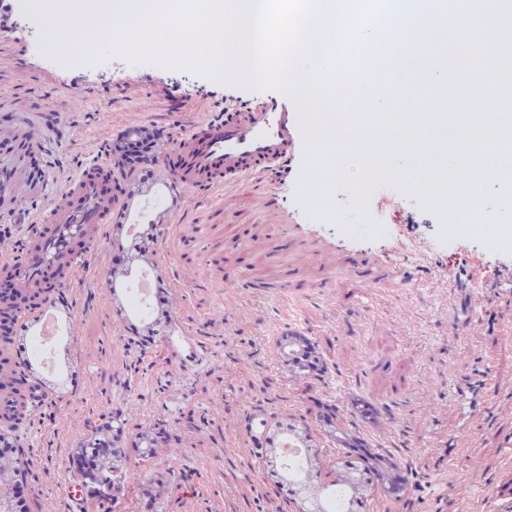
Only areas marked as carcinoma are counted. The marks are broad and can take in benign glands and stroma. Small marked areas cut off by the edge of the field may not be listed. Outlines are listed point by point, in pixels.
Prostate needle biopsy, H&E, 10×.
Diagnosis: prostatic adenocarcinoma
Gleason pattern 4: about 15% of the tissue
Gleason pattern 3: under 5% of the tissue
Cribriform pattern: absent.
Pattern 4:
109,407 96,416 85,418 84,428 87,435 70,450 68,465 76,477 85,484 88,500 101,500 116,505 121,502 127,483 127,469 122,451 127,419 120,408
143,166 113,219 103,284 110,316 117,326 142,346 153,349 172,321 171,280 151,250 162,237 168,217 180,207 184,197 167,172
353,390 326,397 301,394 296,418 268,408 246,411 243,443 268,490 296,511 329,511 325,493 332,488 345,489 343,511 366,511 377,493 388,499 405,494 411,474 401,455 387,441 358,429 361,422 386,424 384,411
Pattern 3:
55,296 20,323 14,353 35,389 48,396 68,397 76,389 79,371 72,361 76,334 72,304 64,297
280,330 276,337 281,357 287,363 286,364 296,372 301,372 302,375 312,380 320,379 321,376 324,376 325,364 313,351 309,341 304,338 305,336 291,327